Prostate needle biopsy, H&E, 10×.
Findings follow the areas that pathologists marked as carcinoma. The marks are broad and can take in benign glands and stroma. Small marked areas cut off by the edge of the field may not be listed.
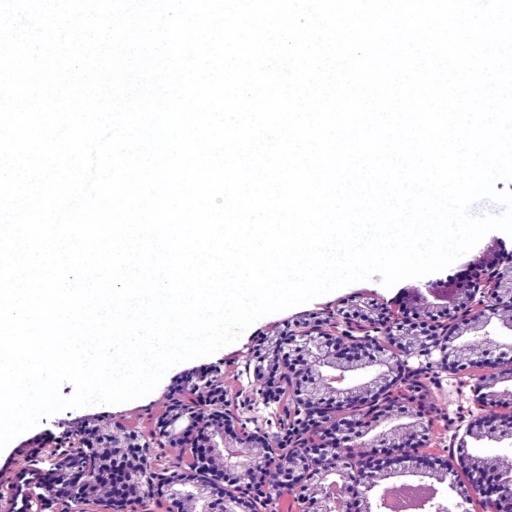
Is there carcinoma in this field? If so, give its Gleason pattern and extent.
Yes: adenocarcinoma, Gleason pattern 4.
Pattern 4 in under 5% of the tissue.
No cribriform glands.